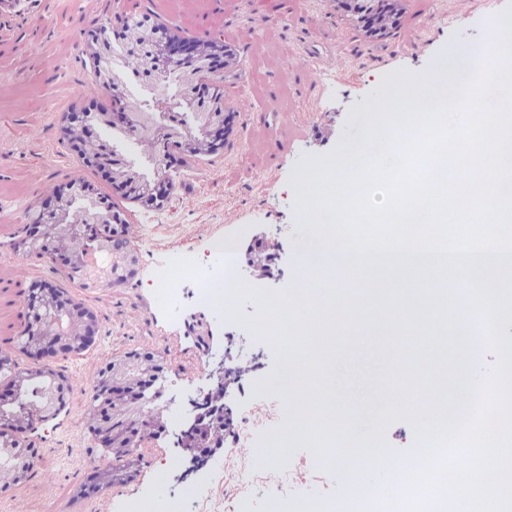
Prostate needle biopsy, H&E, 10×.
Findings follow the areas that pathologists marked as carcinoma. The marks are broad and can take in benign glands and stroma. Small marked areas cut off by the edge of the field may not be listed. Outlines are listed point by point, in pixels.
Diagnosis: adenocarcinoma
Gleason pattern 3: about 55% of the tissue
Pattern 3:
278,0 137,0 91,34 74,89 45,113 54,176 10,229 14,293 0,322 0,506 38,485 34,432 68,432 81,445 66,511 95,511 130,498 161,466 161,432 145,422 166,386 161,357 145,343 97,339 90,301 102,297 133,256 137,234 128,217 152,220 206,180 225,156 246,73 242,33
316,0 332,9 358,40 369,47 391,49 400,45 412,30 412,14 399,7 398,0